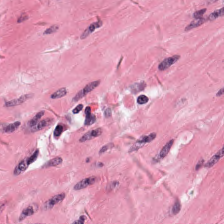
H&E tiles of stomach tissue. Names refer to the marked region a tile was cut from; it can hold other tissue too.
Tissue type: muscle.
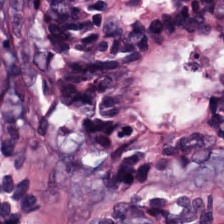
Tissue type: tumor epithelium.
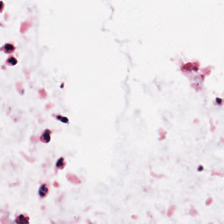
Tissue type: mucus.
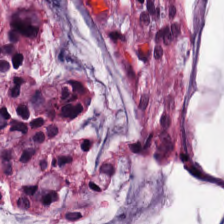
Tissue type: tumor epithelium.
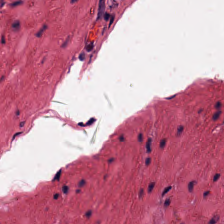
Tissue type: muscle.
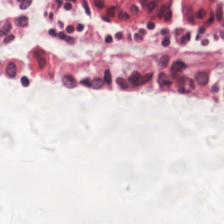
Tissue type: mucus.